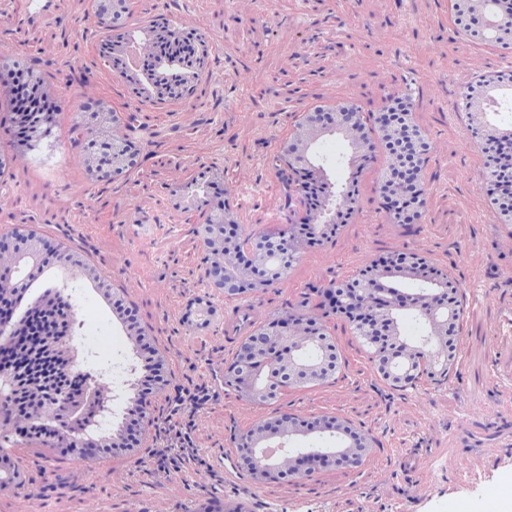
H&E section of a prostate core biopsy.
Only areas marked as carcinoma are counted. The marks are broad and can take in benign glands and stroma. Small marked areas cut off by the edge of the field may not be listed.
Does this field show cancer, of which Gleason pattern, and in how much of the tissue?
Yes: adenocarcinoma of the prostate, Gleason pattern 4.
Pattern 4 in about 55% of the tissue.
No cribriform glands.